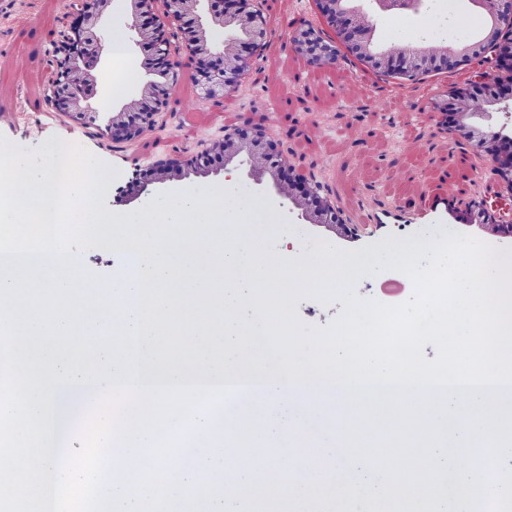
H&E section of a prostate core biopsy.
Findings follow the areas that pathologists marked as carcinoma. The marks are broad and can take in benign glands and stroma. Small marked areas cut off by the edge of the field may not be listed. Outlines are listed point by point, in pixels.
Benign prostatic tissue; no carcinoma.